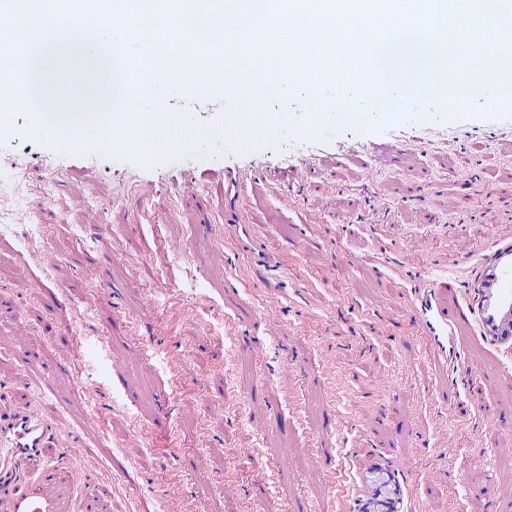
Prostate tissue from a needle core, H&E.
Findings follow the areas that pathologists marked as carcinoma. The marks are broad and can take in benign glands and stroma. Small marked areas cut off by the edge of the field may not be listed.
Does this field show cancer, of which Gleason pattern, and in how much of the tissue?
No carcinoma. Benign prostate.